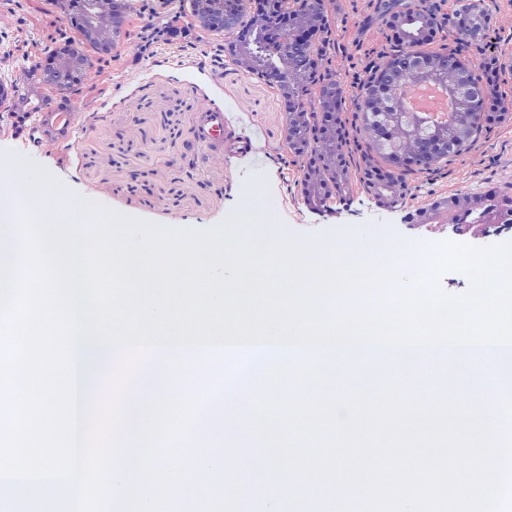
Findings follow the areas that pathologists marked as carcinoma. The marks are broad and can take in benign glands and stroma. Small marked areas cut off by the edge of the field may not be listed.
H&E section of a prostate core biopsy.
Adenocarcinoma of the prostate, Gleason pattern 3 in about 65% of the tissue.